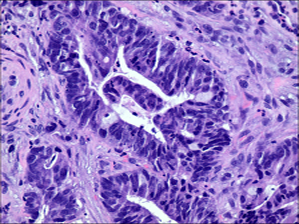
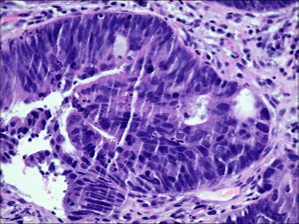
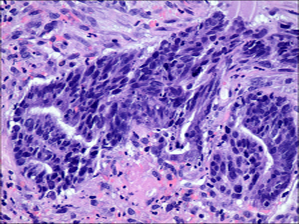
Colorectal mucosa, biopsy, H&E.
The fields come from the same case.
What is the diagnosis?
Adenocarcinoma.